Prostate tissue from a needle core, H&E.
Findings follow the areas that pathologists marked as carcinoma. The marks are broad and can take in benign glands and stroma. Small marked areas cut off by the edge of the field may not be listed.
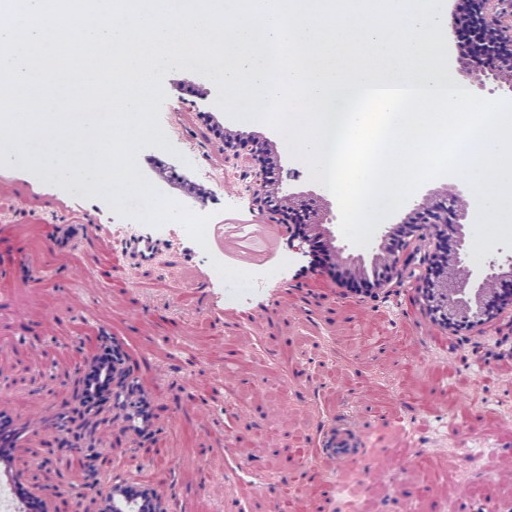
Benign prostatic tissue; no carcinoma.